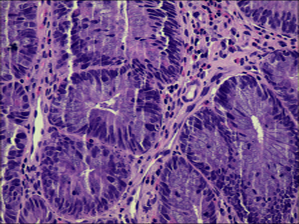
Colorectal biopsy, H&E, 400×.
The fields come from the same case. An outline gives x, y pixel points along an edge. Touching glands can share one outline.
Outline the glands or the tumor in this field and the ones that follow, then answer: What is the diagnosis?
Epithelium in the picture above:
0,0 0,78 28,75 37,41 35,0
13,82 5,86 0,93 0,115 11,117 17,124 20,124 28,116 28,102 21,85 18,82
23,133 17,134 15,144 10,148 5,171 5,190 3,195 5,203 5,223 13,223 19,201 21,181 24,179 23,165 20,162 23,145 19,141 25,136
26,201 20,214 19,223 55,223 51,209 42,198 33,195
52,133 43,144 44,196 76,218 105,210 118,198 126,181 122,159 105,148
53,0 57,68 70,59 82,67 125,65 64,79 49,121 144,152 161,113 159,93 148,81 156,76 173,82 179,72 174,0
170,157 165,162 160,182 161,223 214,223 210,189 181,157
231,77 217,90 213,109 185,122 182,153 225,192 245,223 286,223 298,186 298,127 264,84
237,0 245,14 272,27 280,26 286,32 298,33 298,0
275,50 263,61 263,72 298,118 298,51
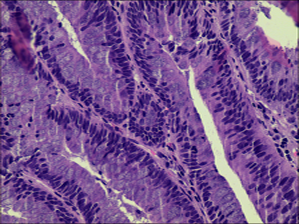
Epithelium in the picture above:
0,22 0,223 77,223 19,177 29,167 75,198 86,223 202,223 147,152 51,109 50,76
2,0 73,99 115,123 126,117 134,83 105,0
130,0 134,58 171,111 213,223 298,223 298,183 257,137 195,0
145,93 134,106 134,115 129,127 146,144 163,146 164,135 161,130 163,114 158,106 150,100 151,95
220,0 226,39 251,73 257,91 298,113 298,49 283,50 267,42 255,24 256,0
Low-grade intraepithelial neoplasia.